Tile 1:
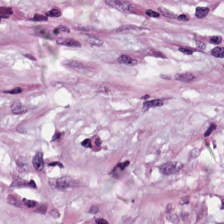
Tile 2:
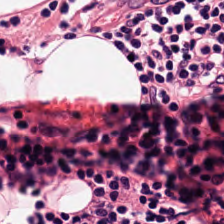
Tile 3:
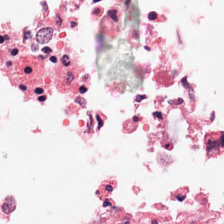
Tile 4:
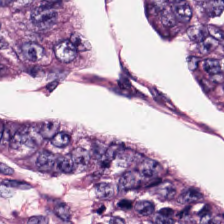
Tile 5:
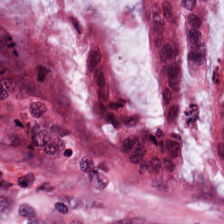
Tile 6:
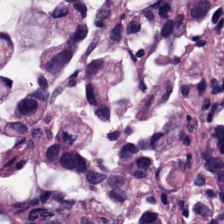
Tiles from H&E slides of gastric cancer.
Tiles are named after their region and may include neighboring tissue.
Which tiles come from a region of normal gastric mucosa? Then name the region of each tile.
None of them.
Tile 1: stroma.
Tile 2: lymphocyte aggregate.
Tile 3: debris.
Tile 4: tumor epithelium.
Tile 5: tumor epithelium.
Tile 6: tumor epithelium.